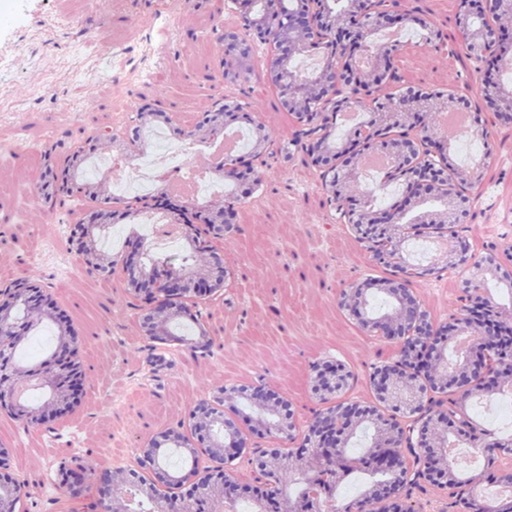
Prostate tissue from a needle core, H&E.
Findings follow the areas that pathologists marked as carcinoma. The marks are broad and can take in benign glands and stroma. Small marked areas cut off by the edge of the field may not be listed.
Adenocarcinoma of the prostate, Gleason pattern 4 in about 80% of the tissue.